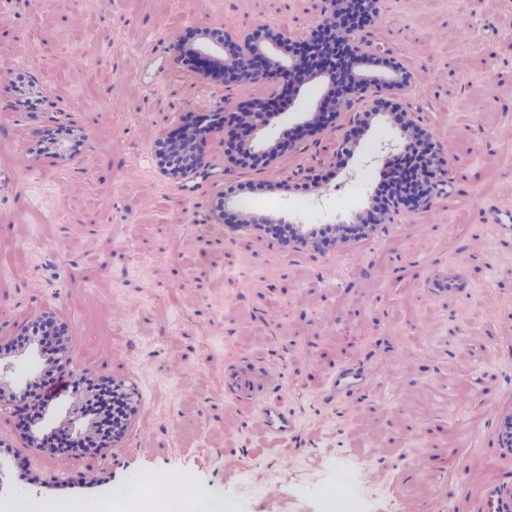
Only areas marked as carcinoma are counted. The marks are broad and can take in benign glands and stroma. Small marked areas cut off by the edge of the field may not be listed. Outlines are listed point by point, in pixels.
Prostate tissue from a needle core, H&E.
Benign prostatic tissue; no carcinoma.